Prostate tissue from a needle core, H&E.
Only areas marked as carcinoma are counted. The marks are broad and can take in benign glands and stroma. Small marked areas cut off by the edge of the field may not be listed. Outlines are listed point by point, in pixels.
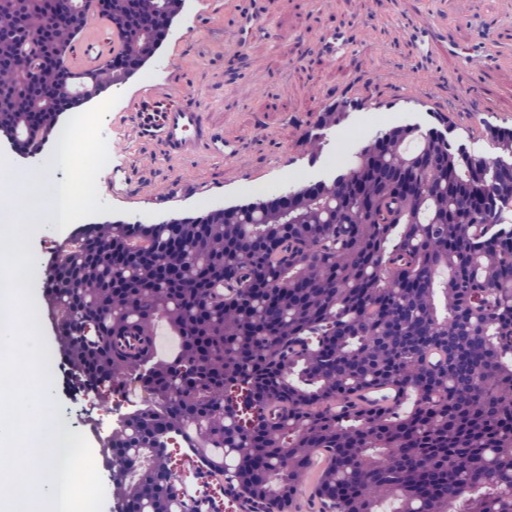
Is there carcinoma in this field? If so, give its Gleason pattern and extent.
Yes: adenocarcinoma, Gleason pattern 4.
Pattern 4 in about 70% of the tissue.
Cribriform glands are present.
Pattern 4:
14,148 44,150 72,102 111,88 160,46 183,0 0,0 0,126
511,133 432,128 206,218 64,234 55,304 115,511 511,511